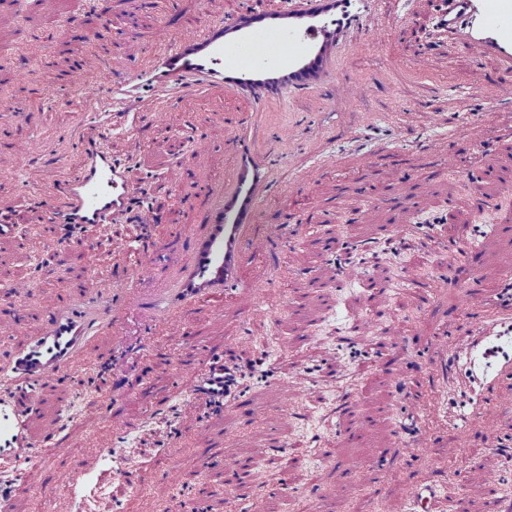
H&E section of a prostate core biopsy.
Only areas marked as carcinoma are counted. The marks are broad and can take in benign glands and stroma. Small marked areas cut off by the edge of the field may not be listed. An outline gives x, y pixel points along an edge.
No carcinoma. Benign prostate.